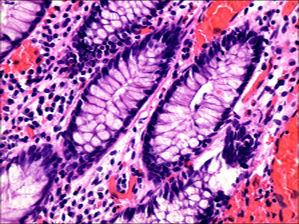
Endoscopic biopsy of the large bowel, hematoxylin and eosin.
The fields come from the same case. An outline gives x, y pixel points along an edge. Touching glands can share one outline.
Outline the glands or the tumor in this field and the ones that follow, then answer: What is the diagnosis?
Glands in the picture above:
51,0 0,0 0,58 20,44
50,144 33,145 0,163 1,223 23,223 48,191 56,174
179,27 166,24 158,32 136,40 98,72 85,88 63,134 72,158 79,162 97,161 125,130 165,76 180,44
80,59 99,58 115,40 159,14 169,0 100,0 92,5 73,41
259,143 243,127 237,132 228,127 224,148 183,181 156,191 144,204 127,208 114,223 214,223 227,205 231,184
262,36 231,32 204,49 172,84 147,126 143,164 149,179 177,170 212,141 267,42
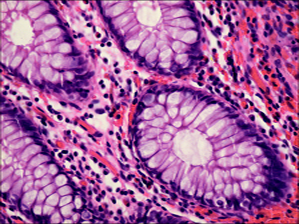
Glands in the picture above:
0,2 0,69 56,92 80,91 93,73 52,0
0,93 0,200 32,223 81,223 84,193
96,0 116,41 137,65 177,77 194,71 202,52 192,0
142,88 134,145 141,167 168,190 217,212 255,214 281,198 285,169 234,105 178,85
Benign colorectal glands without dysplasia.